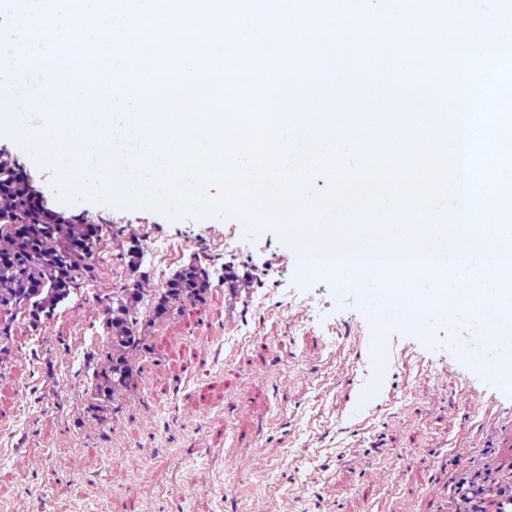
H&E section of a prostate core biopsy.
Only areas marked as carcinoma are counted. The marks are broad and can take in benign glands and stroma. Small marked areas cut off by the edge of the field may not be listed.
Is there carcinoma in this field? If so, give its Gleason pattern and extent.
Yes: adenocarcinoma of the prostate, Gleason pattern 5.
Pattern 5 in about 20% of the tissue.